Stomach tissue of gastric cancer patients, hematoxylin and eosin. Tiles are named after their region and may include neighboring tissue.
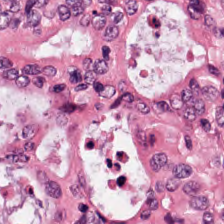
Tissue type: tumor epithelium.
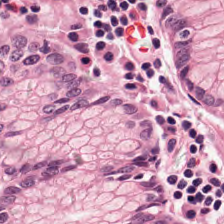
Tissue type: normal gastric mucosa.
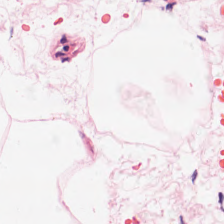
Tissue type: adipose tissue.
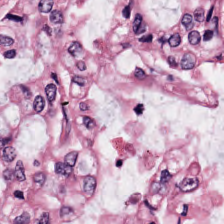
Tissue type: tumor epithelium.